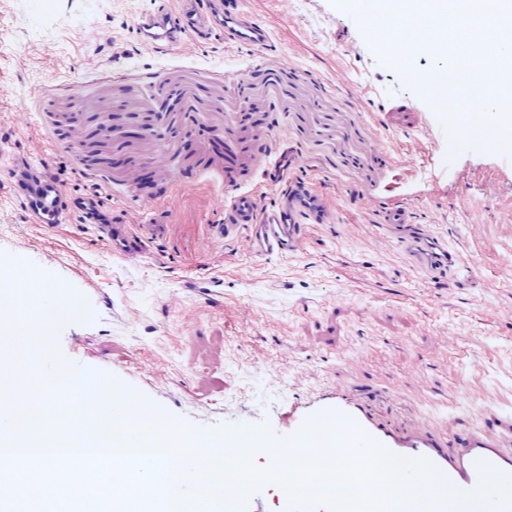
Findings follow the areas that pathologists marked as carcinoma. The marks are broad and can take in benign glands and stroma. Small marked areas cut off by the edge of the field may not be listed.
Prostate biopsy, hematoxylin and eosin, 10×.
Benign prostatic tissue; no carcinoma.